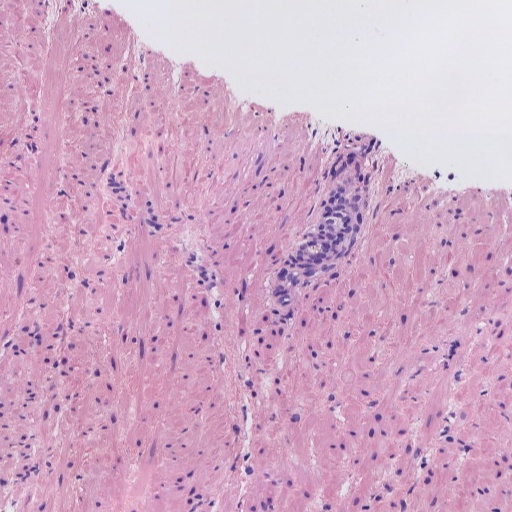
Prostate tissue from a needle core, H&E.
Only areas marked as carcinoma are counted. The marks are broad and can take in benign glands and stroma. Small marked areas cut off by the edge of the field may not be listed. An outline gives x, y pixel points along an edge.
No carcinoma. Benign prostate.